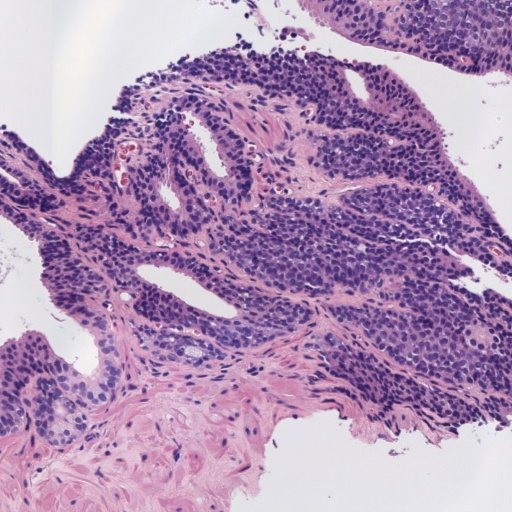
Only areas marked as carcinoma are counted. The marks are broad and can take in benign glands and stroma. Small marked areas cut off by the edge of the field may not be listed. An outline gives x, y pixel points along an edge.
Prostate biopsy, hematoxylin and eosin, 10×.
No carcinoma. Benign prostate.